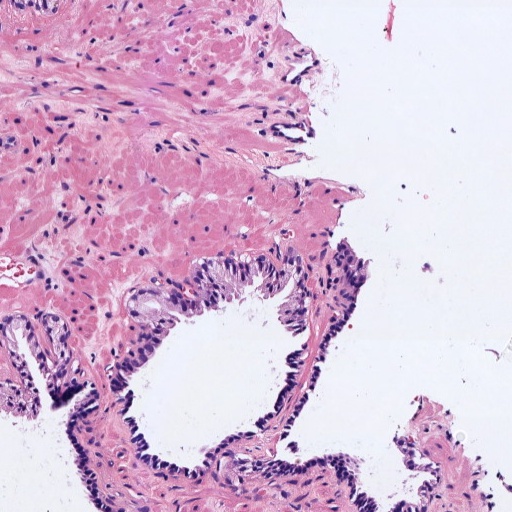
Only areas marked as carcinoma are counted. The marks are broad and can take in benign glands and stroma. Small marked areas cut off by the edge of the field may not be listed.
H&E section of a prostate core biopsy.
Benign prostatic tissue; no carcinoma.